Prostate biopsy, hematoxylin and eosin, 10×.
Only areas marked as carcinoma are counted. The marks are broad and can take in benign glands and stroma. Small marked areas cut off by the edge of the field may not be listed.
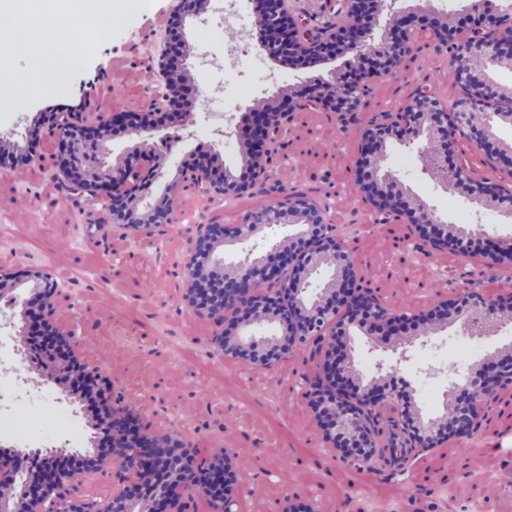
Benign prostatic tissue; no carcinoma.